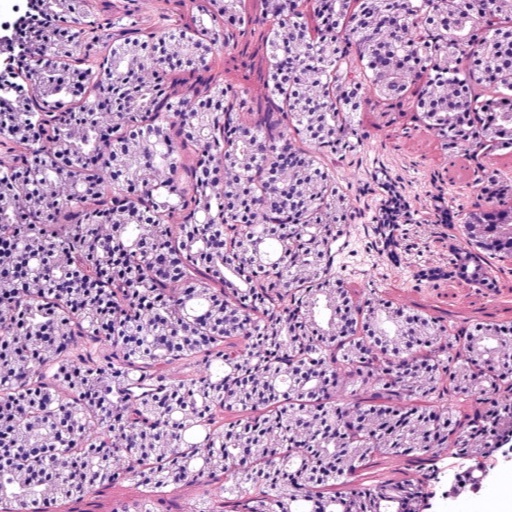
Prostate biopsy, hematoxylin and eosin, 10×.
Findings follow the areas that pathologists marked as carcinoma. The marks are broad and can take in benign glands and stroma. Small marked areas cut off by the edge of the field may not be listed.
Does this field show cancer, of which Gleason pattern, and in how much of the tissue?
Yes: adenocarcinoma of the prostate, Gleason pattern 4.
Pattern 4 in nearly all of the tissue.
Cribriform pattern: absent.